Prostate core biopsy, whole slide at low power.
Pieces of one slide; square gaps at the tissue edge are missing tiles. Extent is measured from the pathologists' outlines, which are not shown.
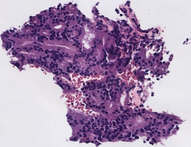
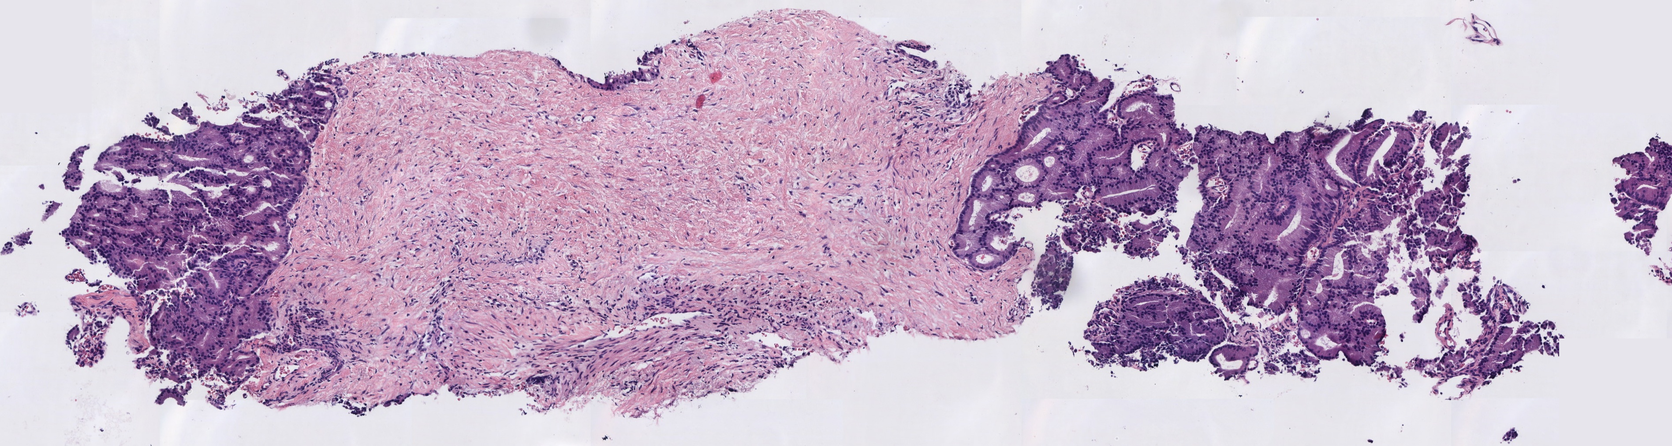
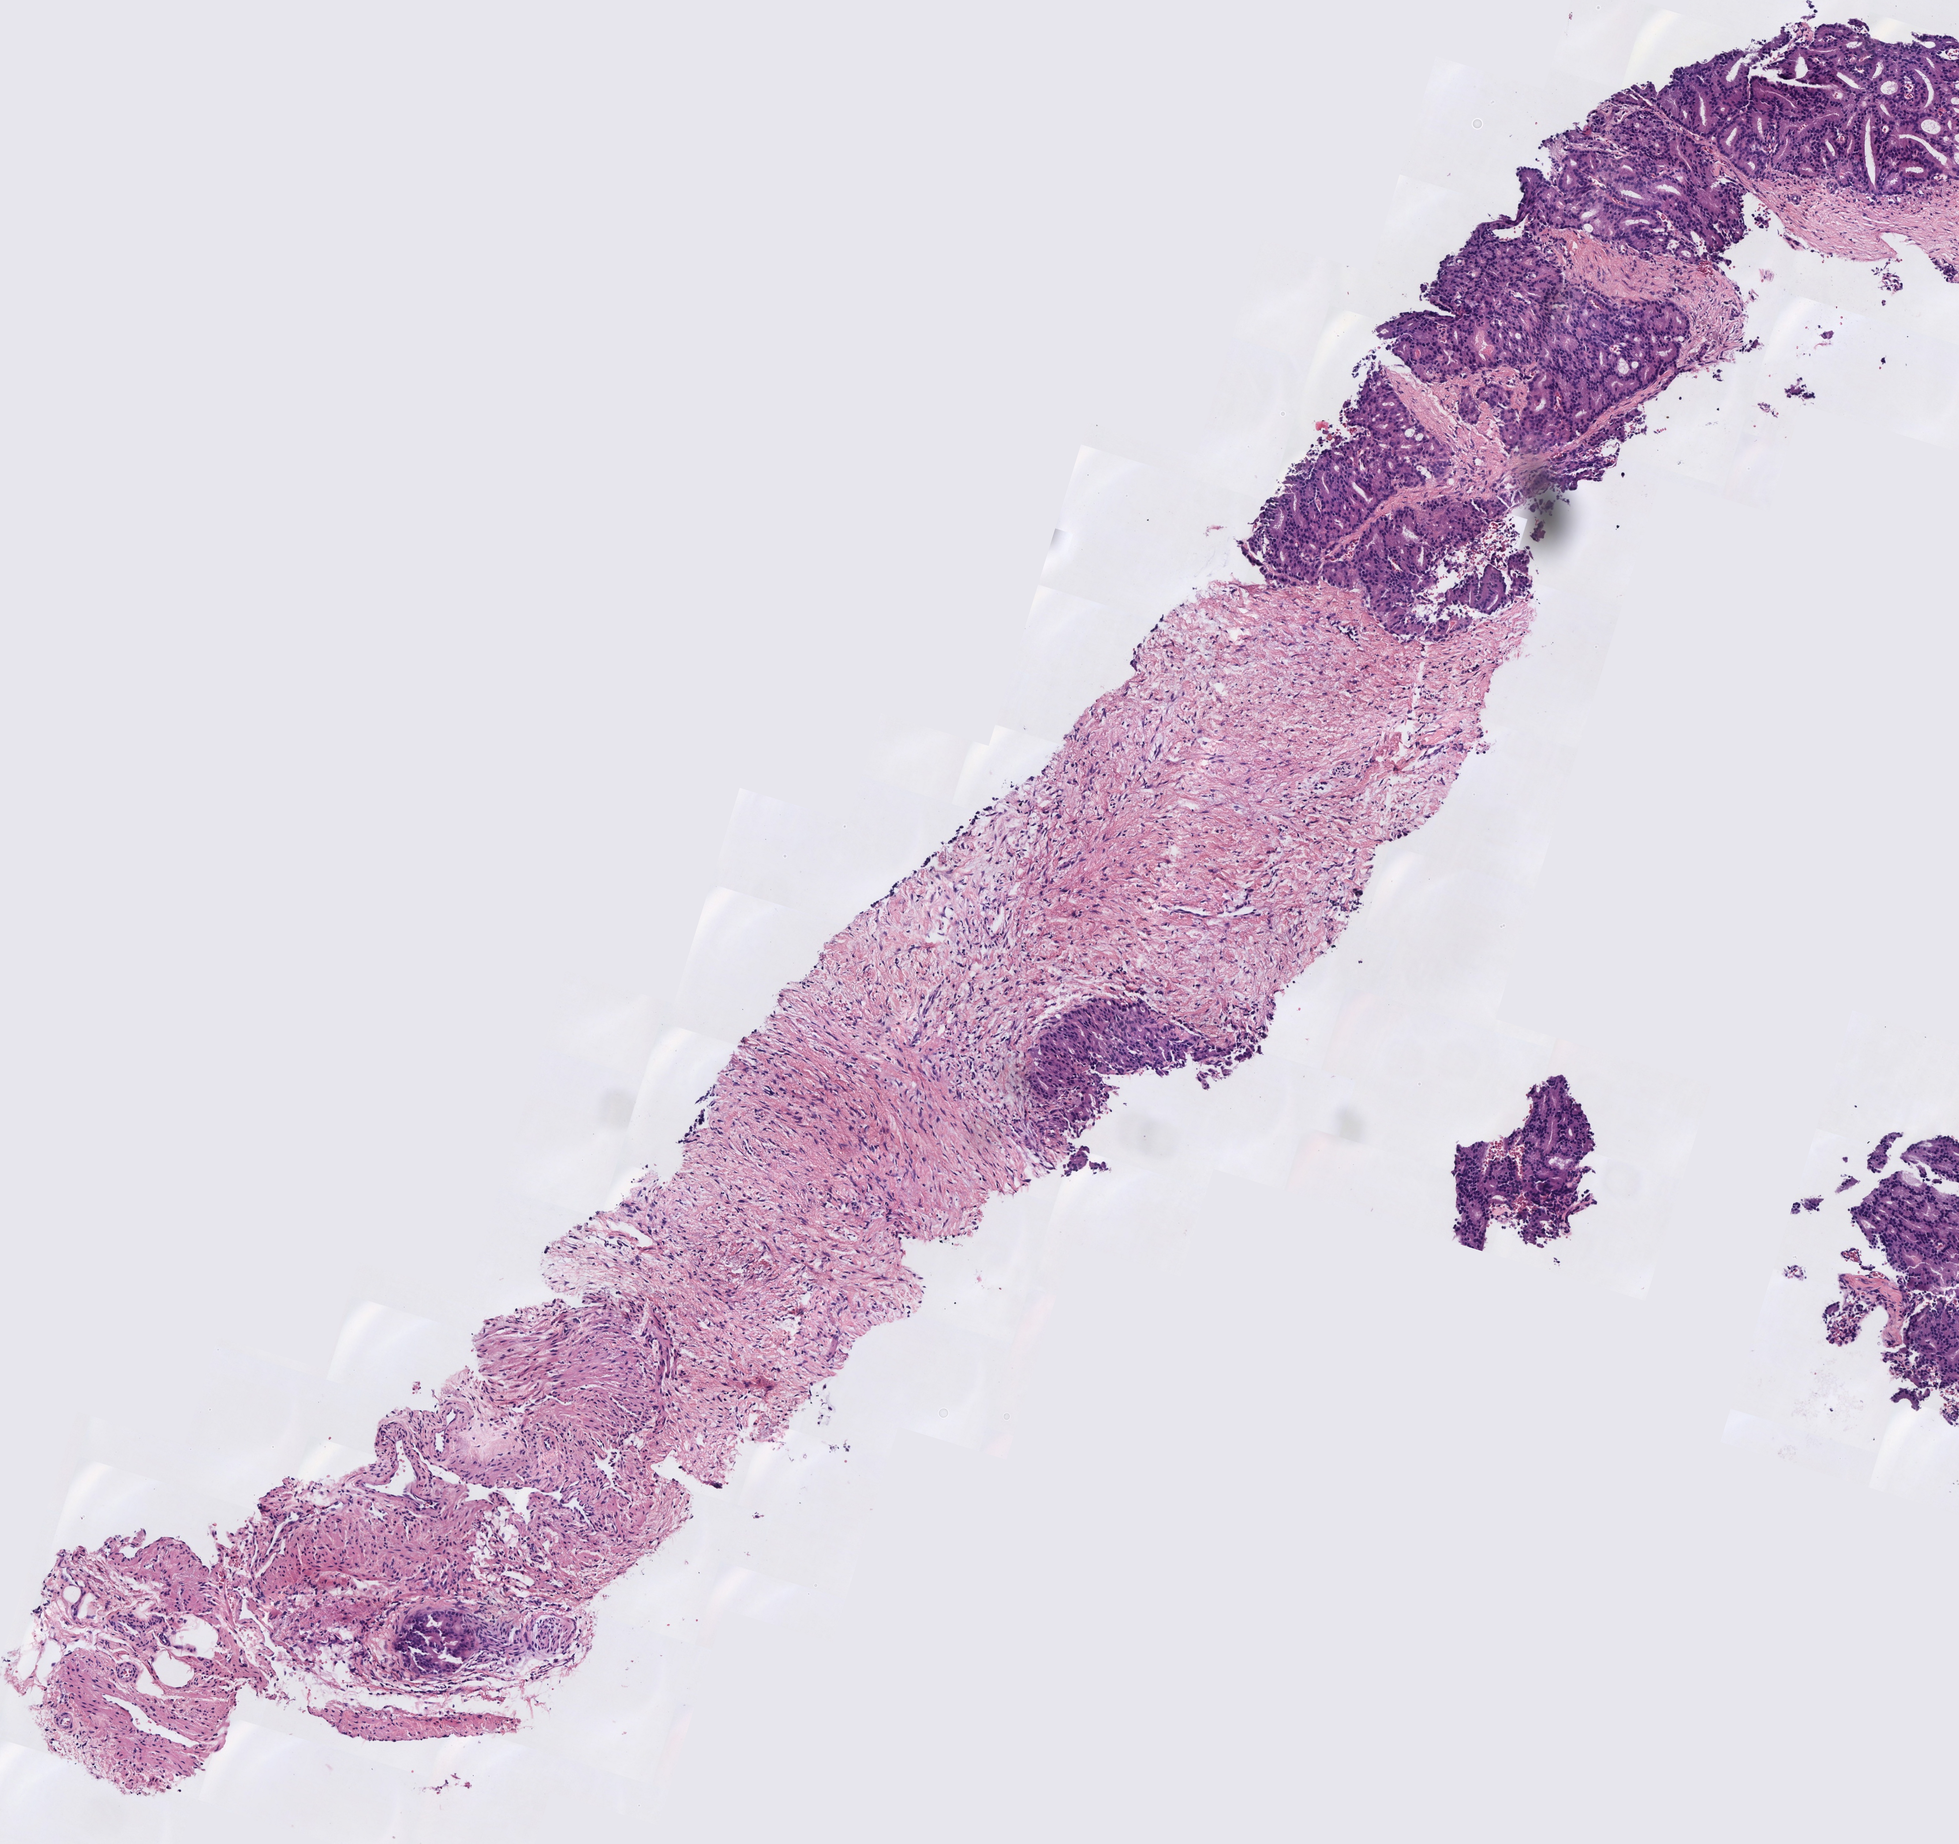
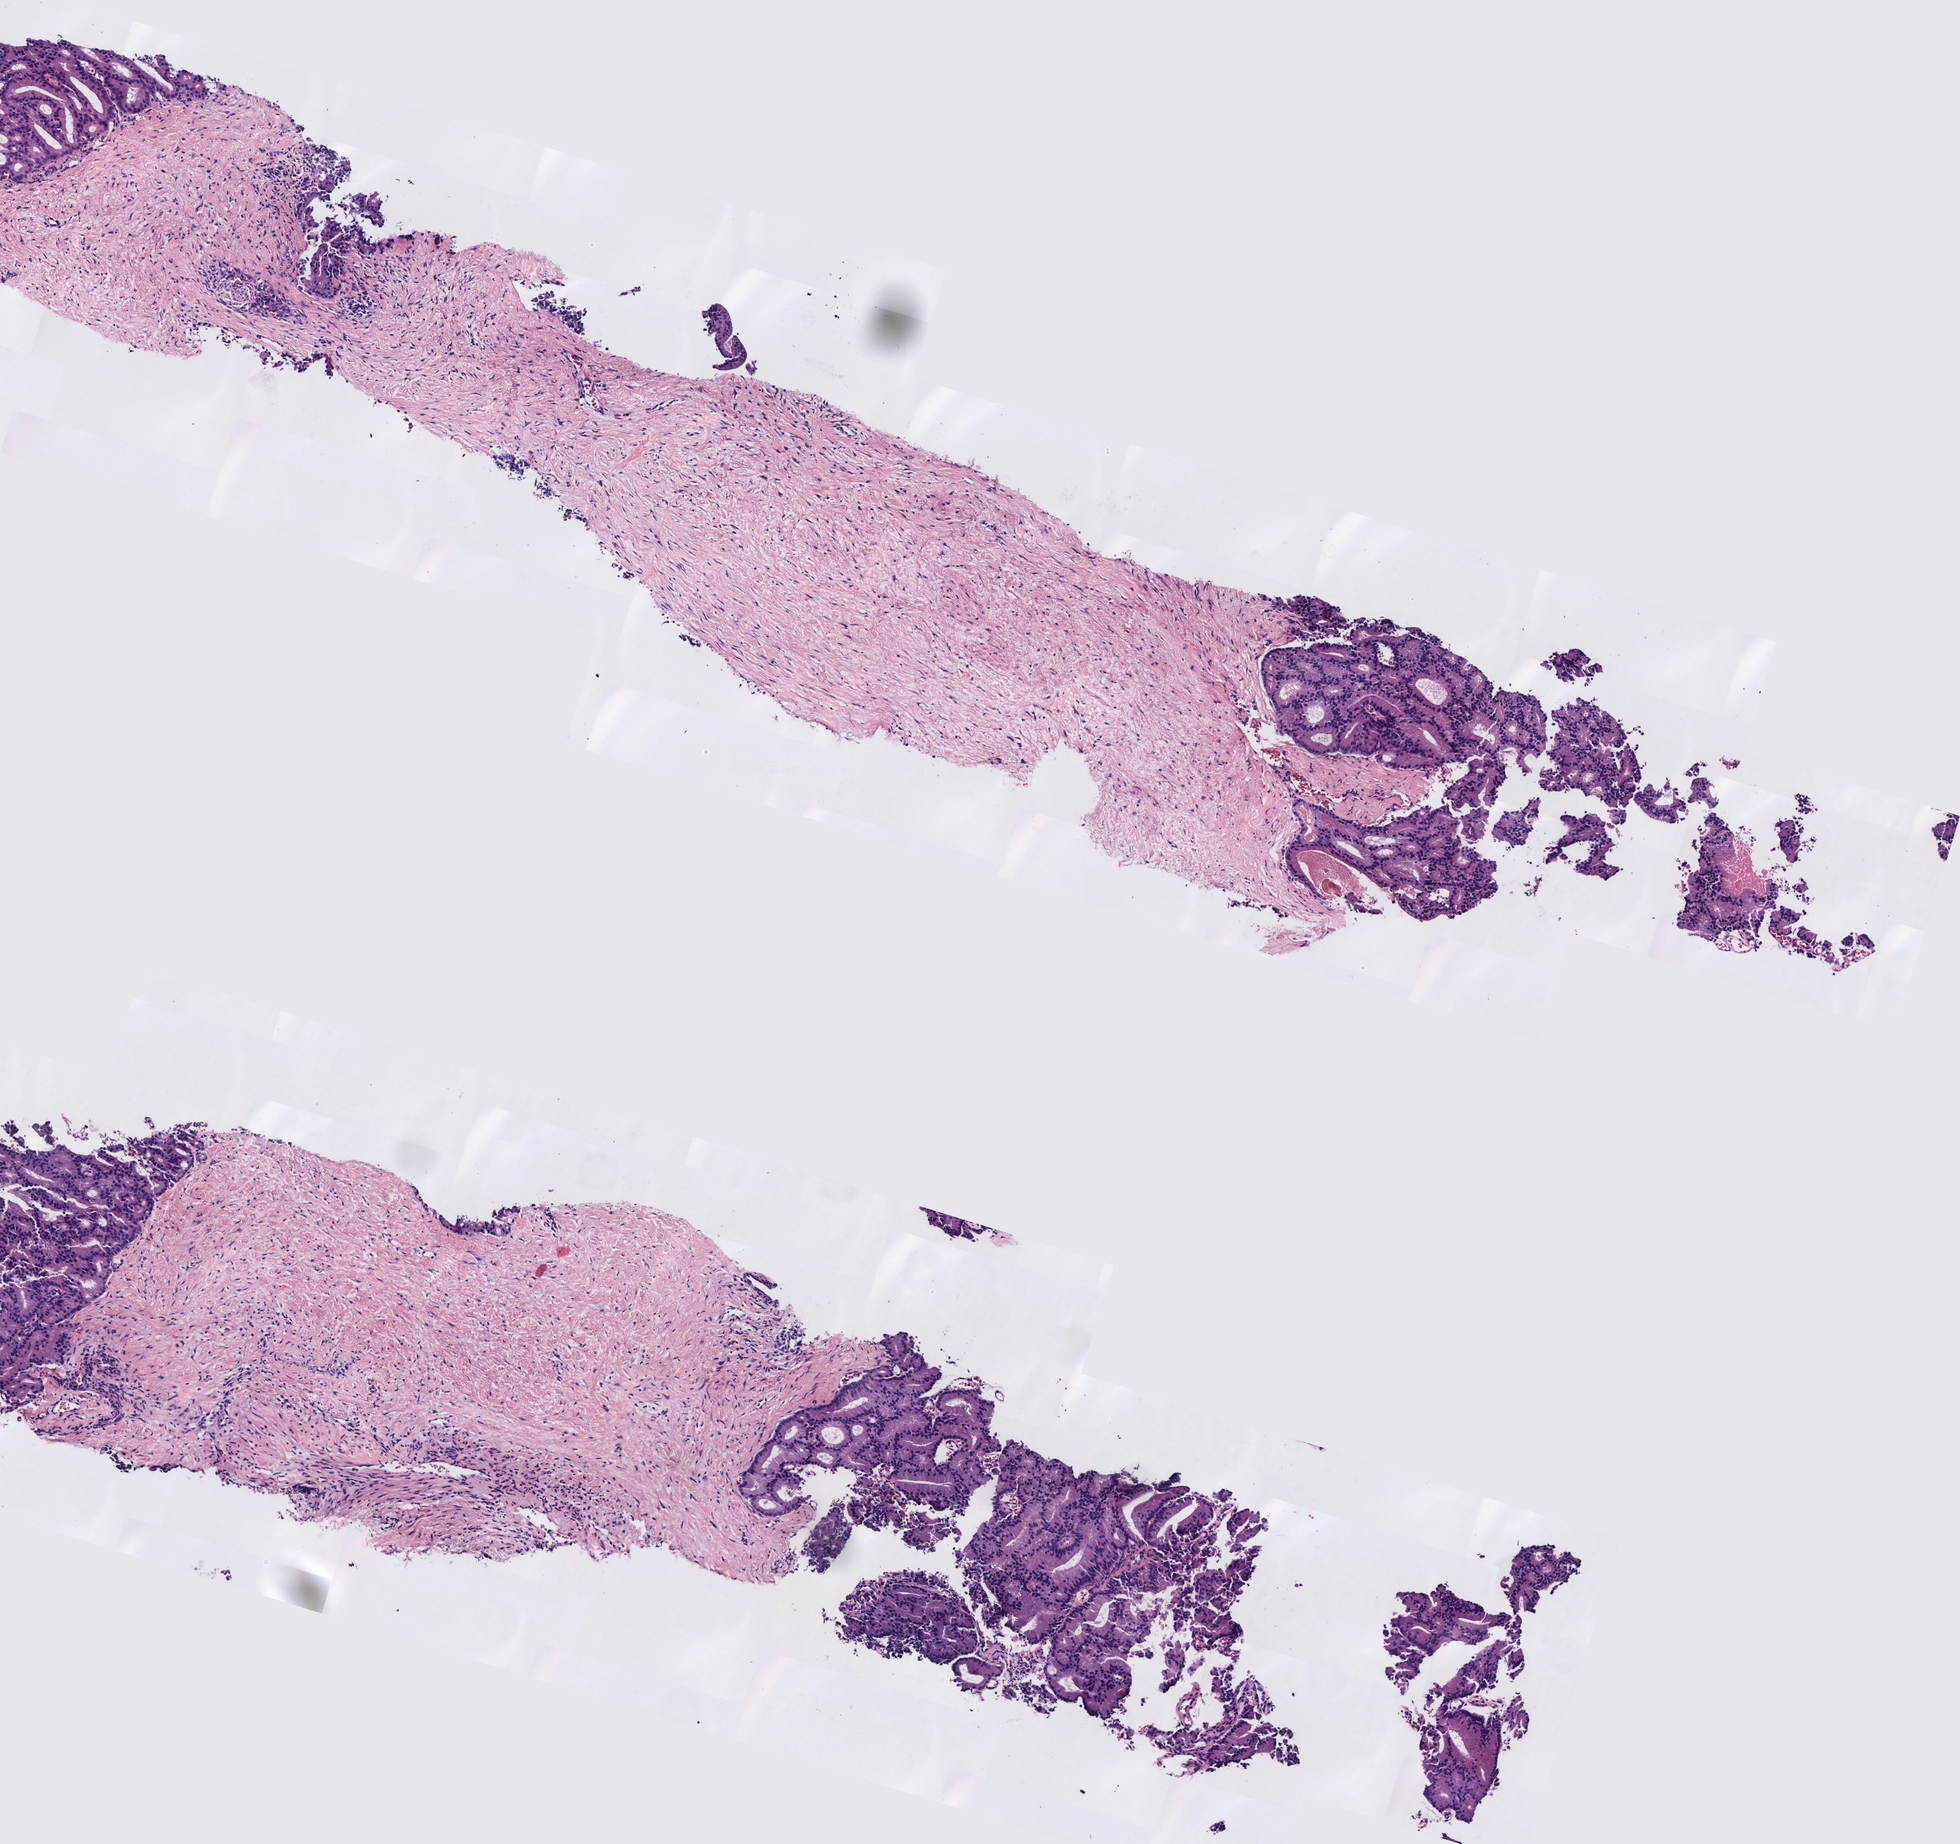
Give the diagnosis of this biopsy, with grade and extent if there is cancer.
Adenocarcinoma, Gleason score 4+4=8, grade group 4.
Carcinoma involves about 25% of the tissue.
Cribriform pattern 4 is present.